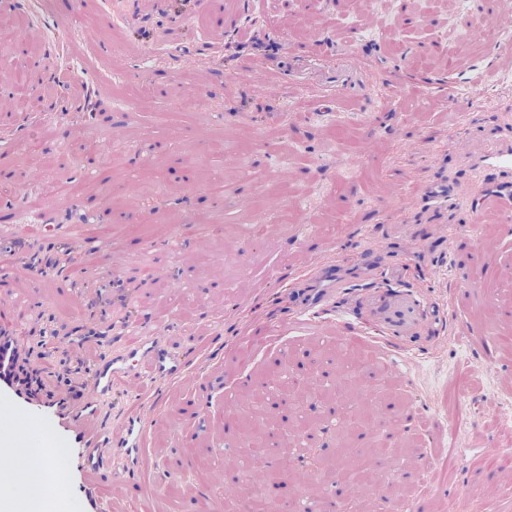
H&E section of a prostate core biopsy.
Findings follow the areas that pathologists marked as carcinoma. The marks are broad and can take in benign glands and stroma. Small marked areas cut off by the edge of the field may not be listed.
No carcinoma. Benign prostate.